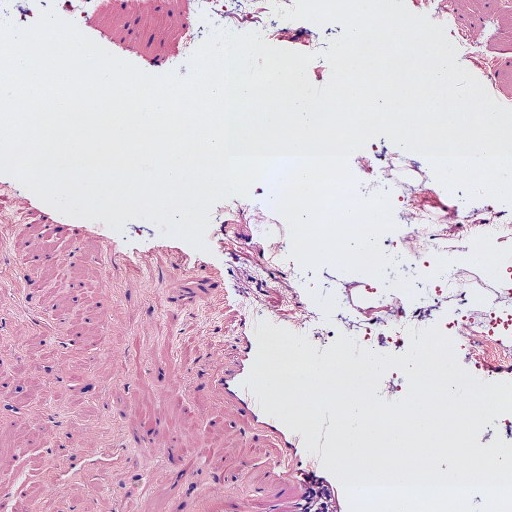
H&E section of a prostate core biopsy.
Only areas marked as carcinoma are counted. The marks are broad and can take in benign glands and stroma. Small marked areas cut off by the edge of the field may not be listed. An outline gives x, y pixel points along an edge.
Benign prostatic tissue; no carcinoma.